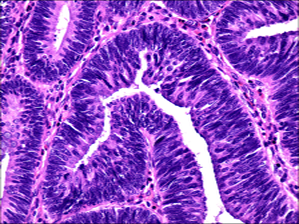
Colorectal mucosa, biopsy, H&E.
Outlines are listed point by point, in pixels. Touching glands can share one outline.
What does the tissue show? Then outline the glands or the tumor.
High-grade intraepithelial neoplasia.
Glands:
15,0 0,0 0,52 11,30 14,20 6,13 13,6
18,75 0,84 0,160 6,153 10,157 0,223 28,223 32,171 41,157 43,95
98,0 38,0 25,34 24,58 30,71 51,81 75,64 91,34
84,63 83,77 71,91 75,114 59,127 48,159 44,190 49,211 103,199 120,202 138,193 146,158 139,131 144,126 155,135 152,164 168,223 202,223 205,198 193,153 182,143 171,116 137,98 112,101 109,137 86,164 75,167 102,129 98,96 128,86 140,66 138,53 146,48 148,66 142,80 162,80 157,92 171,101 178,96 191,108 195,129 208,144 226,210 243,223 298,223 298,202 281,195 268,180 247,107 221,84 195,40 174,24 155,22 122,32
157,218 154,215 150,215 148,213 148,211 143,210 141,208 131,210 127,207 123,207 117,211 112,209 105,209 102,210 99,213 92,212 81,216 77,216 72,219 62,219 62,223 159,223
109,4 115,12 122,15 125,12 135,8 138,0 110,0
163,0 164,4 179,16 197,21 204,17 209,10 213,10 224,1 224,0
236,0 222,11 217,40 236,70 267,88 283,153 298,168 298,0